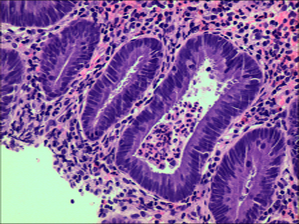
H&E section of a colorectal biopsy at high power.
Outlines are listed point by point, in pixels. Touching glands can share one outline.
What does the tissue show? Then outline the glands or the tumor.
Low-grade dysplasia (intraepithelial neoplasia).
Glands:
0,21 46,26 68,12 75,0 0,0
0,49 0,120 6,118 15,106 16,87 21,83 24,69 17,53
95,23 77,19 62,31 60,37 54,35 43,48 43,60 36,79 43,84 47,94 56,96 64,93 68,82 89,60 99,36
158,40 141,38 125,44 91,88 82,115 83,130 89,138 97,139 150,83 162,56
217,35 188,40 117,149 120,169 170,201 189,195 199,183 207,153 231,118 255,97 262,79 252,58
275,126 247,132 224,155 209,202 216,223 252,223 270,202 284,155 283,135
296,99 289,107 290,127 288,134 291,137 288,143 292,148 293,168 298,177 298,99